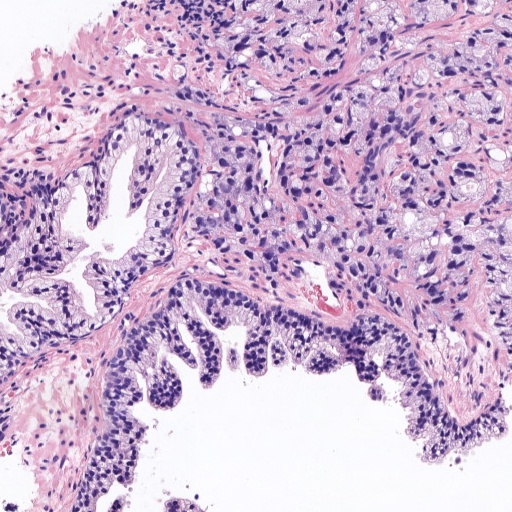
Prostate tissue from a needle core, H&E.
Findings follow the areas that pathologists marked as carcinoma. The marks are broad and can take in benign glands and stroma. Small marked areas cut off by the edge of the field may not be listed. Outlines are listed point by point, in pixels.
Prostatic adenocarcinoma, Gleason pattern 5 in about 20% and pattern 4 in under 5% of the tissue.
Pattern 5:
(191, 118) (208, 148) (210, 188) (203, 205) (183, 222) (189, 237) (216, 256) (235, 256) (243, 263) (261, 266) (271, 280) (278, 276) (281, 253) (324, 257) (382, 313) (405, 310) (395, 286) (379, 272) (379, 243) (361, 234) (361, 218) (348, 199) (348, 160) (323, 135) (296, 120) (254, 120) (254, 132) (275, 148) (277, 176) (268, 196) (259, 190) (257, 159) (249, 149) (251, 131) (242, 118) (215, 110)
(204, 44) (211, 58) (239, 72) (322, 85) (336, 81) (352, 57) (359, 75) (428, 48) (443, 30) (415, 23) (407, 0) (233, 0) (234, 20) (215, 27)
(501, 216) (455, 232) (455, 238) (448, 244) (443, 281) (450, 289) (465, 288) (470, 283) (473, 254) (479, 253) (483, 288) (488, 296) (488, 329) (498, 351) (511, 361) (511, 216)
Pattern 4:
(511, 137) (489, 138) (480, 123) (460, 114) (417, 123) (408, 135) (408, 164) (386, 179) (398, 236) (408, 245) (429, 241) (456, 208) (480, 204) (495, 176) (505, 181) (511, 175)